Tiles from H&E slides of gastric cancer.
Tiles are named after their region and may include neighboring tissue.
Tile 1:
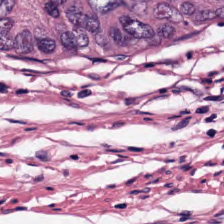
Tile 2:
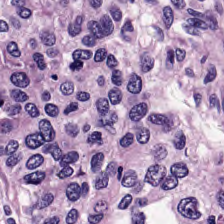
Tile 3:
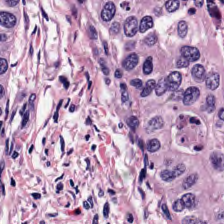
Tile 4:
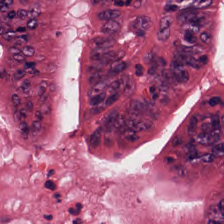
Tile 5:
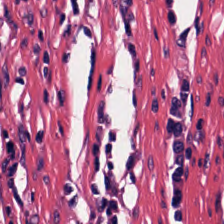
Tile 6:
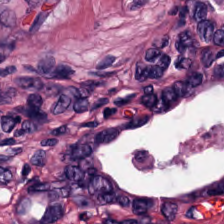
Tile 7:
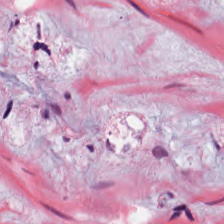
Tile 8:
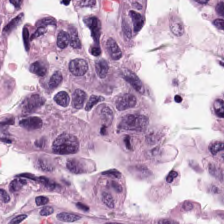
Tile 1: stroma.
Tile 2: tumor epithelium.
Tile 3: tumor epithelium.
Tile 4: tumor epithelium.
Tile 5: muscle.
Tile 6: tumor epithelium.
Tile 7: stroma.
Tile 8: tumor epithelium.